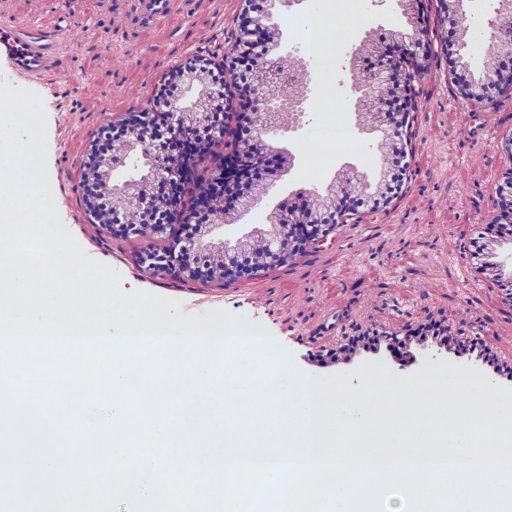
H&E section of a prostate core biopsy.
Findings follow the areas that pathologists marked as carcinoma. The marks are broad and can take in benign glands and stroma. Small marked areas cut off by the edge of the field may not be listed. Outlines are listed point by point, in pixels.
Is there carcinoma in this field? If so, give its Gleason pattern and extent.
No carcinoma. Benign prostate.